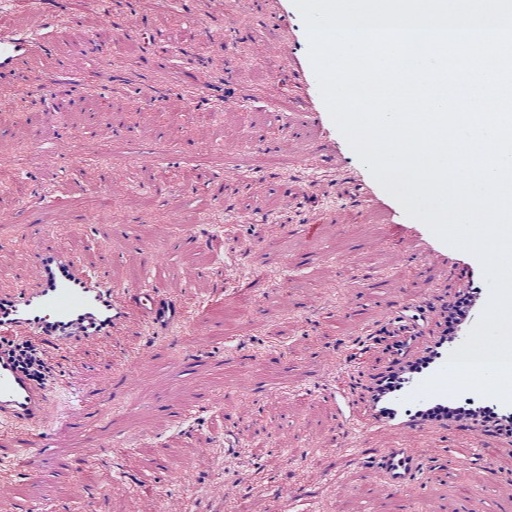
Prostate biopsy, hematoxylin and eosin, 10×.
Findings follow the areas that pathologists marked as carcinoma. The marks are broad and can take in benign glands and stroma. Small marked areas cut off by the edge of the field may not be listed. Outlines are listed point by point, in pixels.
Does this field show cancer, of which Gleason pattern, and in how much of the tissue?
No carcinoma. Benign prostate.